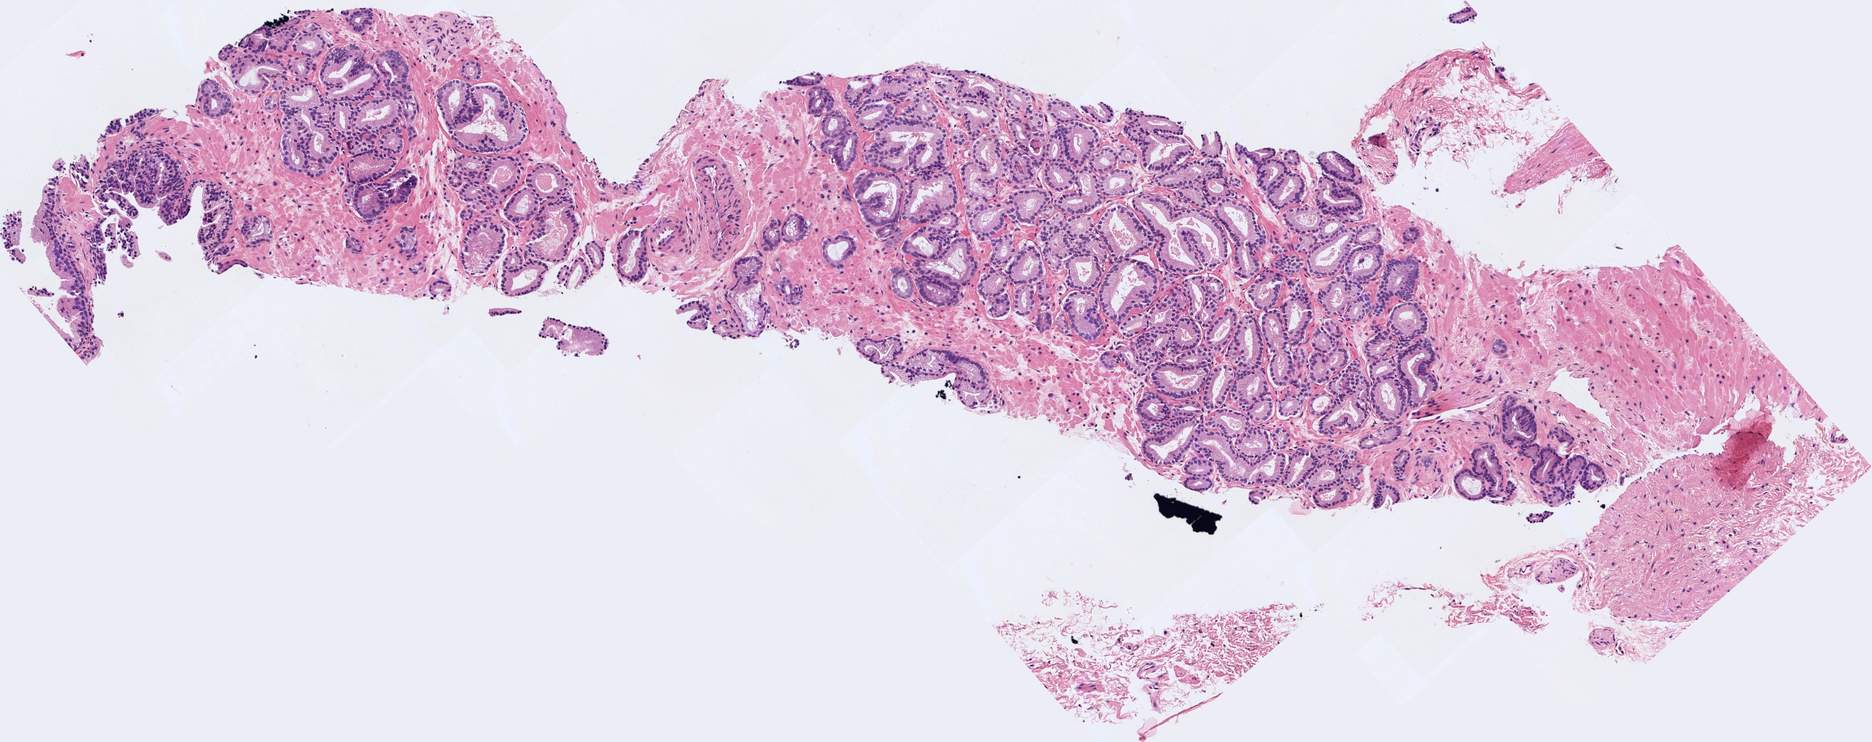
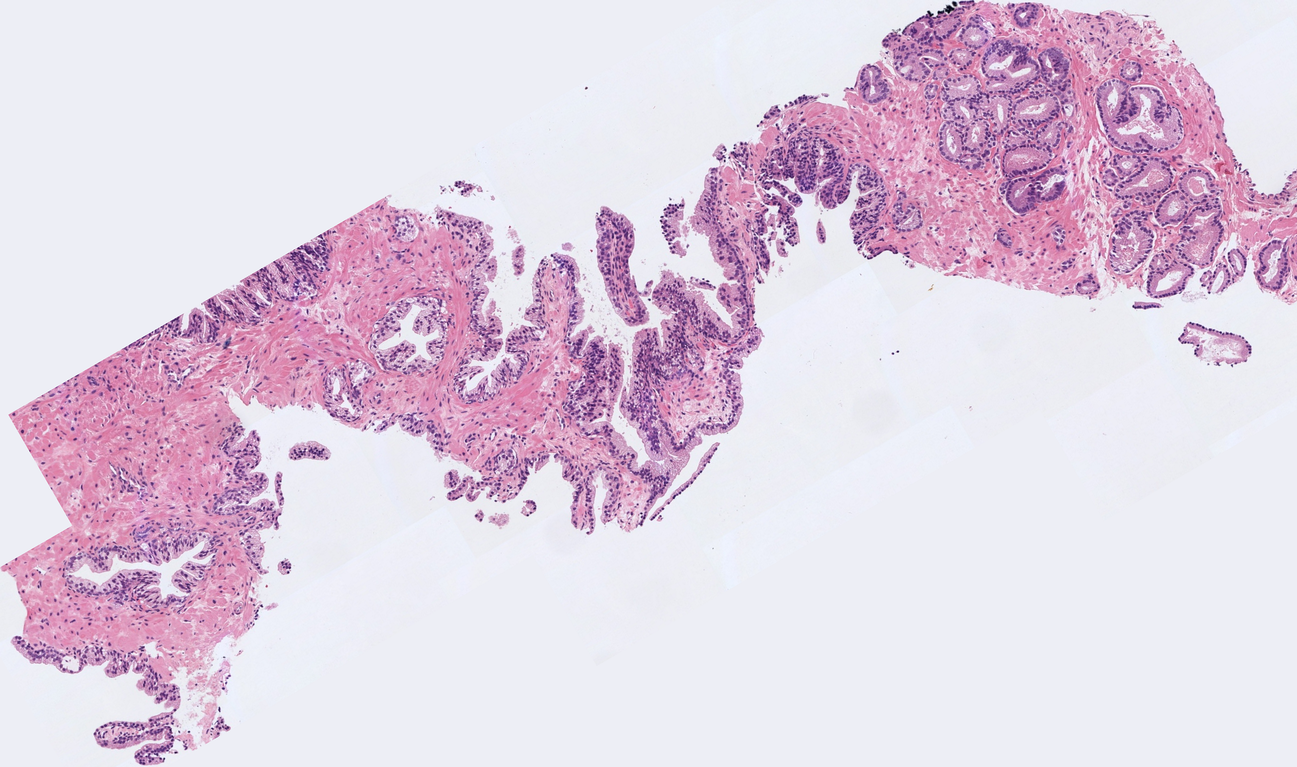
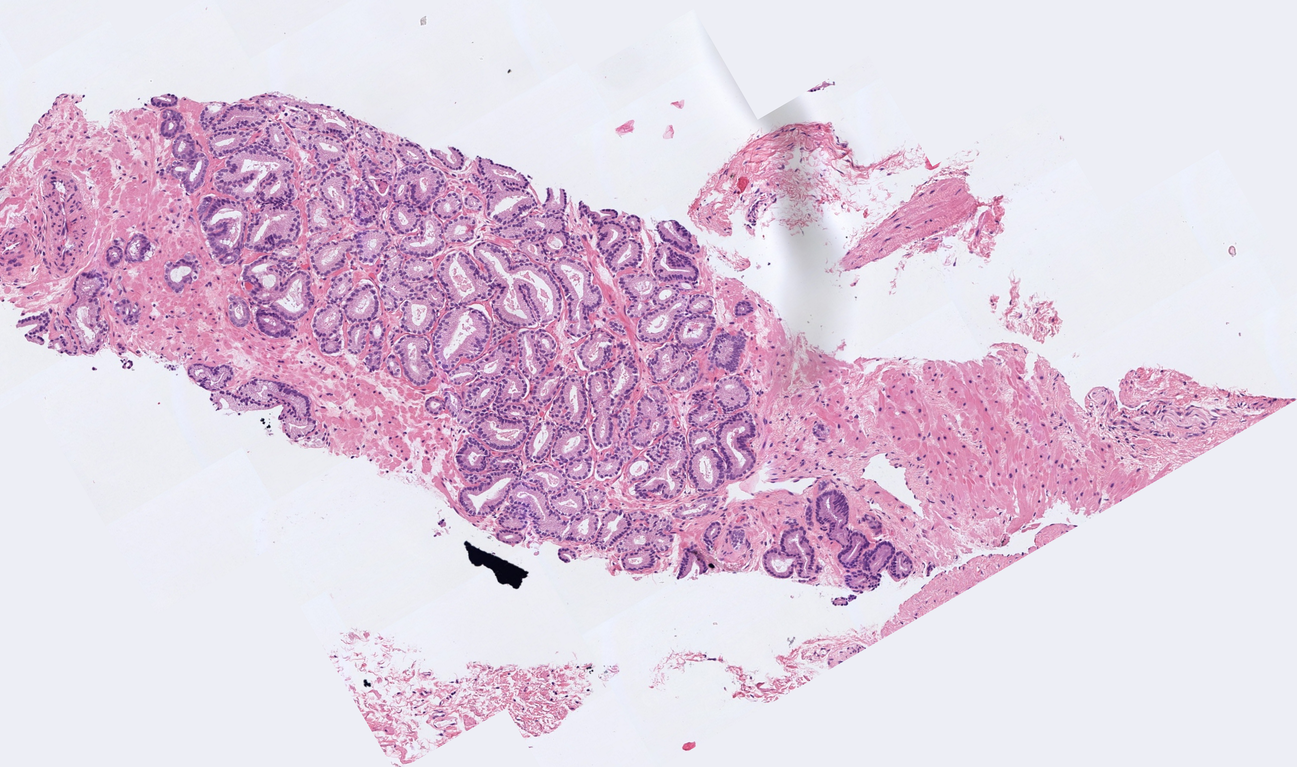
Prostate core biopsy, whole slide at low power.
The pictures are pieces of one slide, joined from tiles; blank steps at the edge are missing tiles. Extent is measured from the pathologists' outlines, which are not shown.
Adenocarcinoma of the prostate, Gleason score 3+3=6, grade group 1.
Carcinoma involves about 25% of the tissue.